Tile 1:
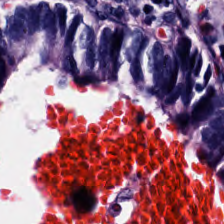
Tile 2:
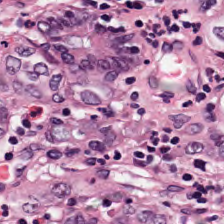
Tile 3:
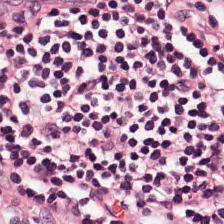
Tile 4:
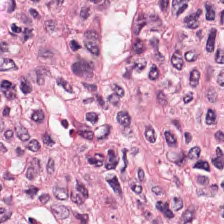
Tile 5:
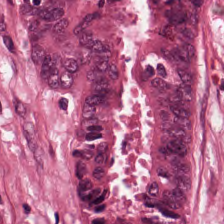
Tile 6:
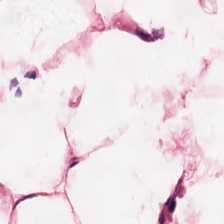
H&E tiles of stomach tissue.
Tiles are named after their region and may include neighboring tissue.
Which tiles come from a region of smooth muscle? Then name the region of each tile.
None of them.
Tile 1: tumor epithelium.
Tile 2: tumor epithelium.
Tile 3: lymphocyte aggregate.
Tile 4: tumor epithelium.
Tile 5: tumor epithelium.
Tile 6: adipose tissue.